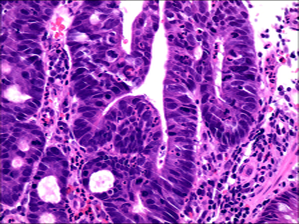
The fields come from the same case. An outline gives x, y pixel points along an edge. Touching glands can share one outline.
H&E section of a colorectal biopsy at high power.
Tumor epithelium in the picture above:
59,0 0,0 0,202 8,205 23,196 44,145 40,128 28,119 44,85 40,38
55,147 47,148 31,182 26,215 28,223 69,223 64,207 67,202 65,180 69,174 68,163
66,0 74,16 67,79 78,98 71,129 87,154 85,194 103,200 113,223 176,223 196,174 196,114 226,146 242,141 257,116 260,74 240,0
298,187 274,194 255,223 298,223
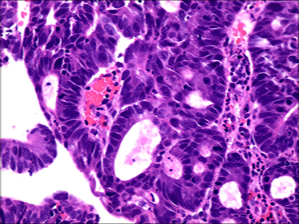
Tumor epithelium in the picture above:
0,0 0,65 26,61 60,143 109,211 135,223 249,223 247,164 225,153 214,123 226,86 221,48 243,0
49,130 40,124 32,130 24,143 0,139 0,166 3,169 33,173 48,165 55,150 55,142
98,216 65,191 39,205 0,196 0,223 97,223
265,0 248,39 254,141 268,161 261,187 298,223 298,0
The findings are those of adenocarcinoma.